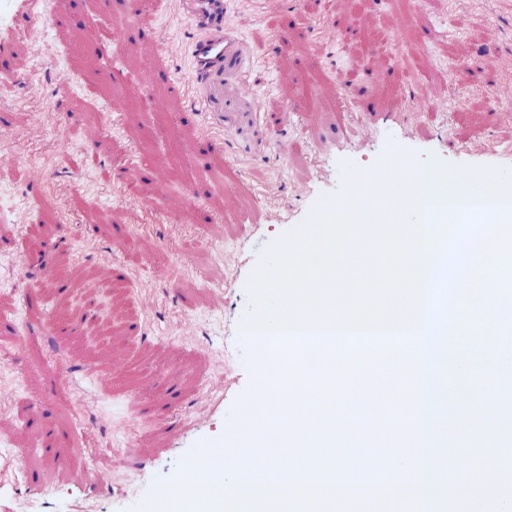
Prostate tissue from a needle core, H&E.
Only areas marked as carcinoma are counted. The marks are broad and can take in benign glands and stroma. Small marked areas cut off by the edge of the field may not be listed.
No carcinoma. Benign prostate.